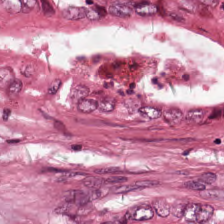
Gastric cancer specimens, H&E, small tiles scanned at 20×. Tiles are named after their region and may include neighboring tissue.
Tissue type: tumor epithelium.
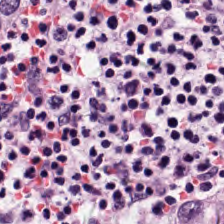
Tissue type: lymphocyte aggregate.
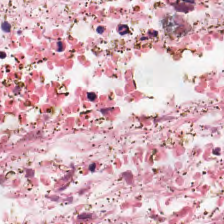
Tissue type: debris.
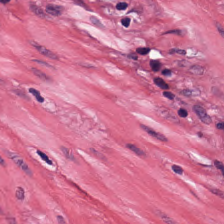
Tissue type: muscle.